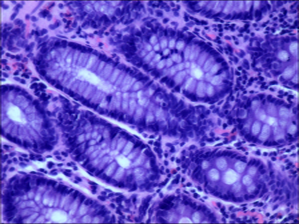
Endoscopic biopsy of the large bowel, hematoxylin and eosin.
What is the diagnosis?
Normal colorectal mucosa.